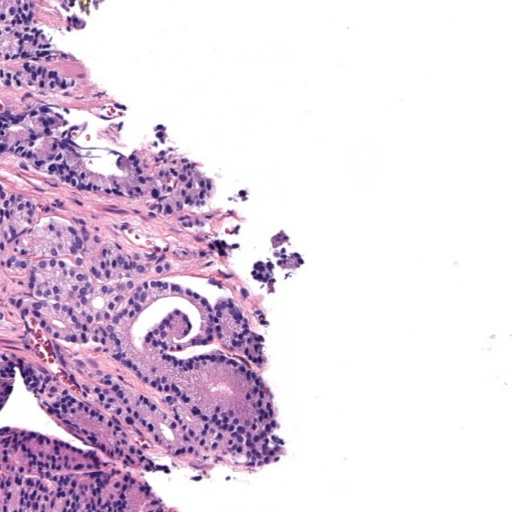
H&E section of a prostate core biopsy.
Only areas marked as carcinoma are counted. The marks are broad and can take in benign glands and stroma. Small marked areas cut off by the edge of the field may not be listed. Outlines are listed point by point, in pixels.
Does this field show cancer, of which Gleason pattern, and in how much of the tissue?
Yes: prostatic adenocarcinoma, Gleason pattern 4.
Pattern 4 in about 75% of the tissue.
Pattern 4:
(0, 437) (0, 511) (170, 511) (140, 480) (70, 443)
(0, 176) (0, 410) (13, 365) (54, 420) (123, 465) (156, 471) (125, 463) (157, 466) (216, 448) (248, 461) (266, 458) (274, 439) (270, 403) (237, 302) (207, 300) (165, 276) (136, 284) (127, 276) (213, 261) (209, 254) (183, 246) (154, 255) (95, 243) (76, 222) (45, 216) (28, 191)
(0, 0) (0, 61) (16, 63) (11, 70) (0, 66) (0, 152) (28, 169) (76, 189) (123, 199) (144, 198) (152, 206) (153, 219) (179, 215) (203, 205) (211, 186) (201, 168) (189, 159) (148, 147) (125, 157) (122, 176) (87, 175) (75, 146) (48, 134) (61, 128) (64, 116) (50, 106) (56, 98) (75, 91) (75, 81) (59, 70) (42, 68) (27, 60) (35, 56) (64, 54) (63, 49) (56, 44) (56, 37) (39, 29) (37, 19) (30, 24) (16, 0)